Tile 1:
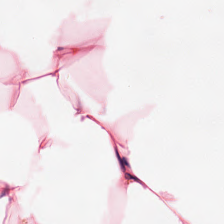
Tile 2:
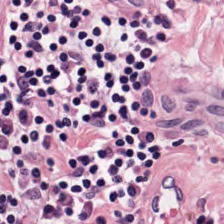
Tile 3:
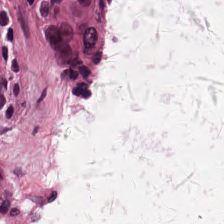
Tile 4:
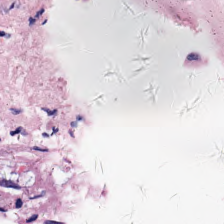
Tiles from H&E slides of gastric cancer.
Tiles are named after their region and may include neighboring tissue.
Tile 1: adipose tissue.
Tile 2: lymphocyte aggregate.
Tile 3: mucin.
Tile 4: mucin.